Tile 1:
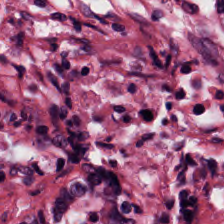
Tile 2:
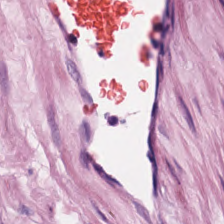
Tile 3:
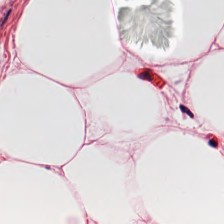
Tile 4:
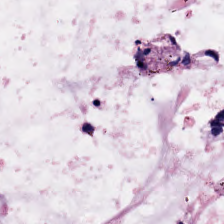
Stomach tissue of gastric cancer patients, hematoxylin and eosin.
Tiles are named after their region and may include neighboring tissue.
Tile 1: stroma.
Tile 2: smooth muscle.
Tile 3: adipose tissue.
Tile 4: mucin.